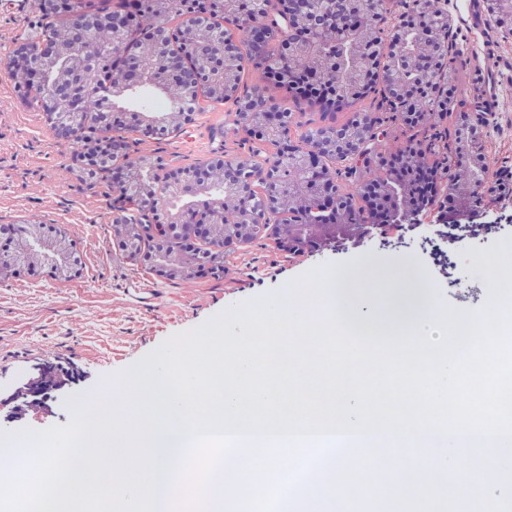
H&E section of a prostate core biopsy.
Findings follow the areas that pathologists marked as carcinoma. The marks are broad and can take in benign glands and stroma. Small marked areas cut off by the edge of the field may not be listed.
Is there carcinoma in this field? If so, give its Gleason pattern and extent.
Yes: prostatic adenocarcinoma, Gleason pattern 4.
Pattern 4 in about 80% of the tissue.
Cribriform pattern: absent.